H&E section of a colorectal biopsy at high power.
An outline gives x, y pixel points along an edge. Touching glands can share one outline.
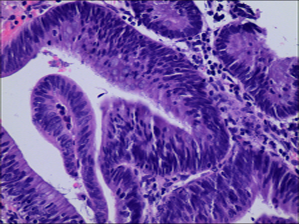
The findings are those of high-grade intraepithelial neoplasia.
Epithelium:
(52, 7) (0, 50) (0, 77) (52, 44) (70, 50) (111, 84) (144, 92) (190, 125) (182, 130) (146, 106) (121, 99) (107, 113) (103, 174) (114, 194) (115, 222) (142, 223) (142, 194) (131, 166) (154, 168) (160, 175) (199, 172) (228, 150) (212, 92) (183, 54) (144, 36) (111, 9) (86, 0)
(0, 125) (0, 223) (84, 223) (63, 196) (31, 169)
(49, 74) (37, 82) (31, 93) (32, 122) (42, 137) (60, 151) (66, 171) (83, 180) (95, 223) (106, 223) (107, 206) (94, 173) (95, 116) (91, 104) (73, 79)
(131, 0) (136, 17) (163, 35) (190, 39) (200, 31) (200, 13) (192, 0)
(298, 175) (243, 142) (220, 173) (171, 192) (163, 223) (235, 223) (258, 194) (285, 213) (298, 212)
(224, 25) (212, 47) (223, 70) (238, 78) (254, 104) (267, 114) (286, 116) (298, 111) (298, 57) (279, 57) (265, 43) (265, 29) (251, 22)